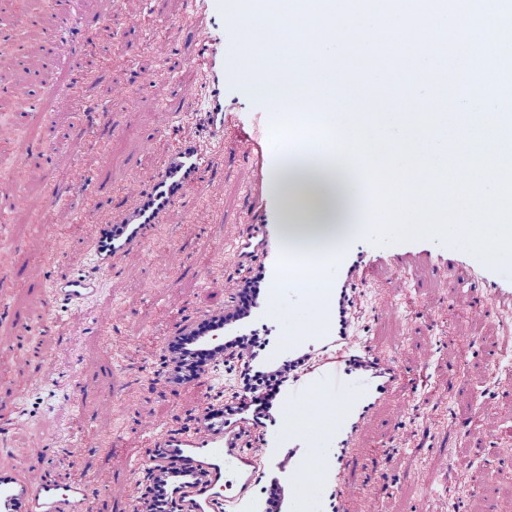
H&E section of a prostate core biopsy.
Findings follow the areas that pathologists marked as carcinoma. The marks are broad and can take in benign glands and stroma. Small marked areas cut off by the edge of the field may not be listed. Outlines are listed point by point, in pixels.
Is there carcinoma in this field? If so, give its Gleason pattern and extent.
No carcinoma. Benign prostate.